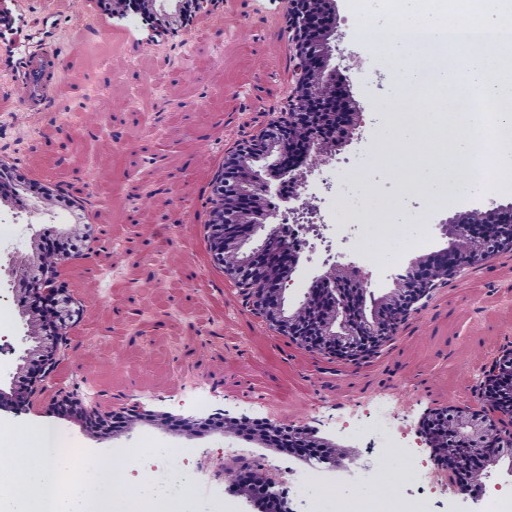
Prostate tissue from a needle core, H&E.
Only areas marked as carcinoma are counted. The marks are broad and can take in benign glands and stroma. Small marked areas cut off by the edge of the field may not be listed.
No carcinoma. Benign prostate.